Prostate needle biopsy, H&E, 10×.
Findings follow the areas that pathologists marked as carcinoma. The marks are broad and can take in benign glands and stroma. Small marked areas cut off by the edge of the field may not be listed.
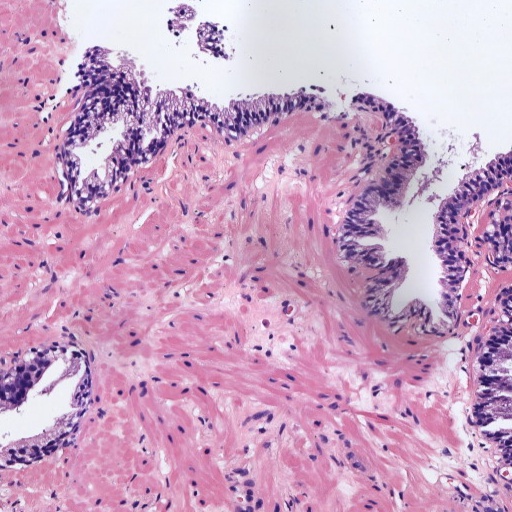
Benign prostatic tissue; no carcinoma.